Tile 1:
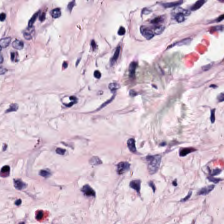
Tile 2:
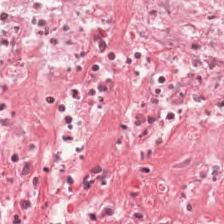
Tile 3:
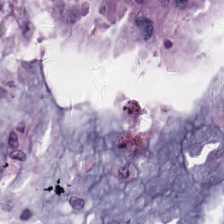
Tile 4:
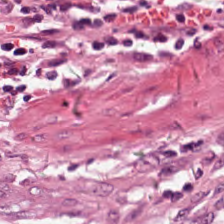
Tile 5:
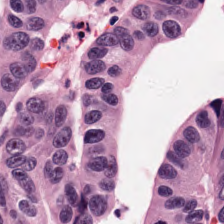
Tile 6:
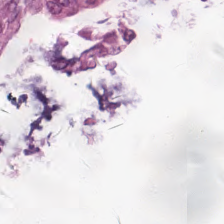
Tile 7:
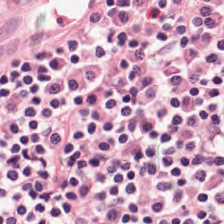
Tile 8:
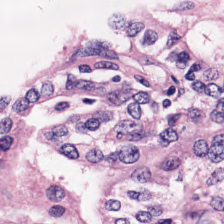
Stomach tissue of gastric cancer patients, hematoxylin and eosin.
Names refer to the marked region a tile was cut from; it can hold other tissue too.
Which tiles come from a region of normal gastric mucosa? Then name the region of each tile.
None of them.
Tile 1: stroma.
Tile 2: debris.
Tile 3: mucin.
Tile 4: stroma.
Tile 5: tumor epithelium.
Tile 6: mucin.
Tile 7: lymphocyte aggregate.
Tile 8: tumor epithelium.